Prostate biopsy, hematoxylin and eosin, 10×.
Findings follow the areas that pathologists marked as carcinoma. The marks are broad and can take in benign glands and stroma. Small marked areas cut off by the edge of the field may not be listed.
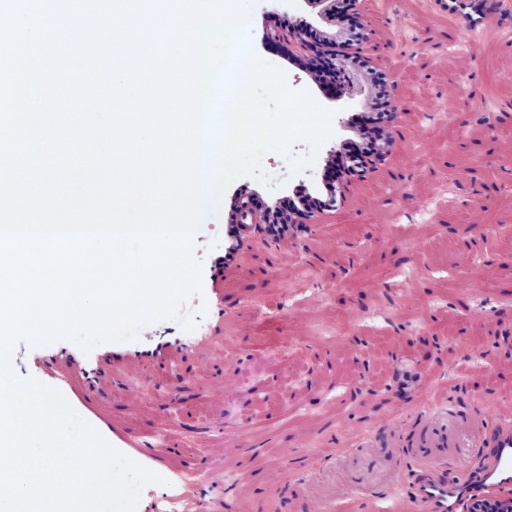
Benign prostatic tissue; no carcinoma.